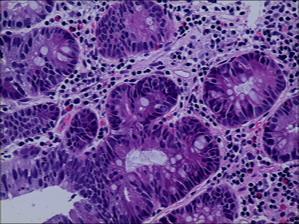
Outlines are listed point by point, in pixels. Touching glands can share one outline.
Colorectal biopsy, H&E, 400×.
The findings are those of low-grade intraepithelial neoplasia.
Glands:
0,28 39,21 51,10 53,0 0,0
73,37 59,27 0,35 0,96 20,99 38,92 54,94 75,67 78,46
218,147 208,129 191,117 155,125 174,105 179,89 165,77 146,77 111,91 105,108 110,128 94,153 80,158 62,145 43,151 30,144 10,161 0,160 0,199 57,184 83,200 67,215 44,223 141,223 213,173
56,104 36,105 13,113 0,112 0,147 15,138 35,136 51,129 59,114
90,110 83,109 76,113 72,119 72,126 66,131 68,145 72,149 82,149 95,135 97,128 96,117
96,27 99,52 109,58 150,51 156,44 166,42 169,32 167,17 151,0 122,0 112,4
235,195 226,184 222,184 198,196 186,206 170,212 156,223 232,223 237,208
272,59 255,51 211,69 205,78 204,93 220,123 236,126 268,110 284,88 283,77
298,96 281,105 264,129 265,149 278,162 298,158